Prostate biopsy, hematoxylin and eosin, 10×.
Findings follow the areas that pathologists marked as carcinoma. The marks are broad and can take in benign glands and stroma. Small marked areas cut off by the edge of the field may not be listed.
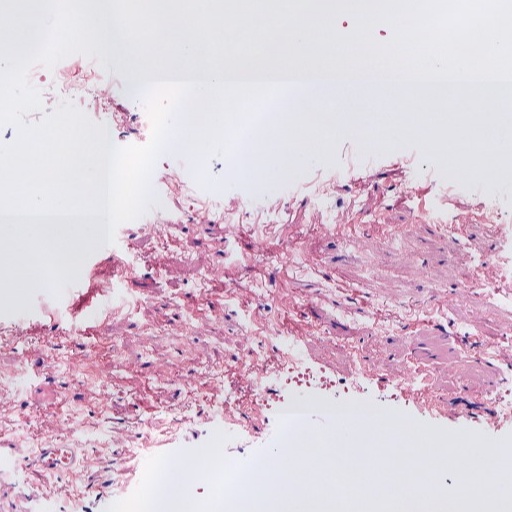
No carcinoma. Benign prostate.